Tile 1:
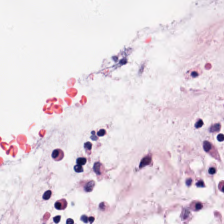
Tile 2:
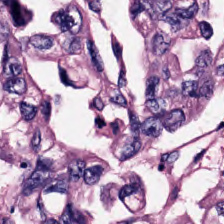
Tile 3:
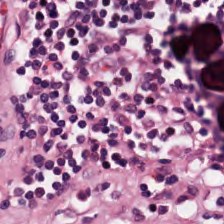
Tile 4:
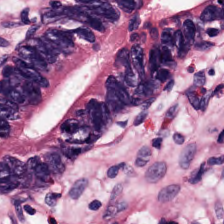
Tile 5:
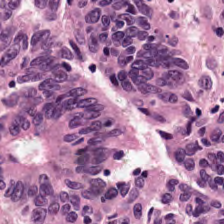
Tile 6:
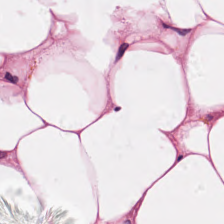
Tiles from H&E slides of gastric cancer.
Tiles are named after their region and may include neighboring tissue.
Tile 1: mucin.
Tile 2: tumor epithelium.
Tile 3: lymphocyte aggregate.
Tile 4: tumor epithelium.
Tile 5: tumor epithelium.
Tile 6: adipose tissue.